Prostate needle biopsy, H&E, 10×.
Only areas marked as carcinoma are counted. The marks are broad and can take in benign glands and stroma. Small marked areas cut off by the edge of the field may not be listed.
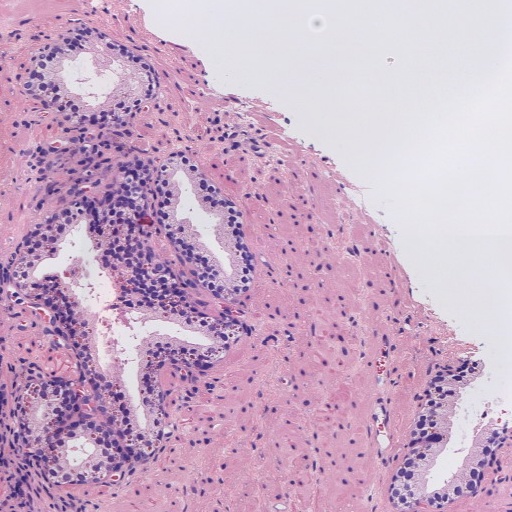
No carcinoma. Benign prostate.